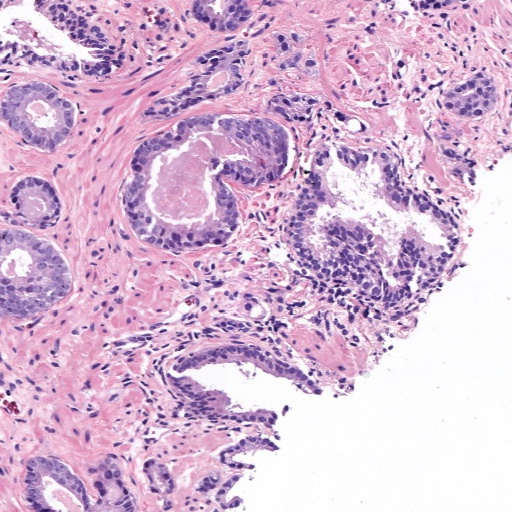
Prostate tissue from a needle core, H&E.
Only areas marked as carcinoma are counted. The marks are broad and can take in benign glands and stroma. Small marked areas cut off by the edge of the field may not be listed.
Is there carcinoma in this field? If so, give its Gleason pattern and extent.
Yes: prostatic adenocarcinoma, Gleason pattern 3.
Pattern 3 in about 20% of the tissue.